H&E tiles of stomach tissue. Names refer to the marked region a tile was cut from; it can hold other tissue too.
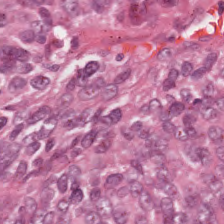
Tumor epithelium.
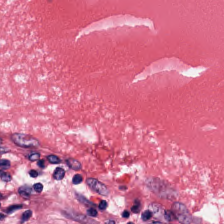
Debris.
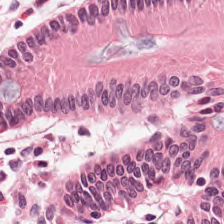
Normal mucosa.
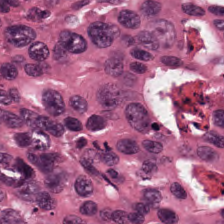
Tumor epithelium.
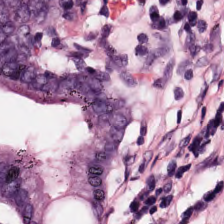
Tumor epithelium.
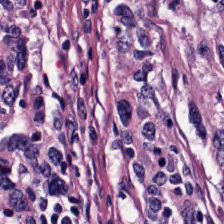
Tumor epithelium.
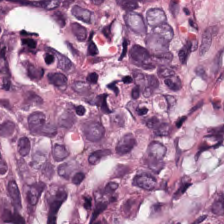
Tumor epithelium.
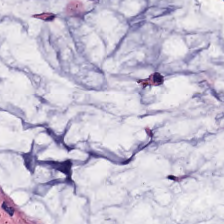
Mucus.